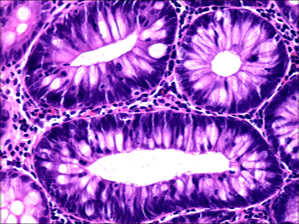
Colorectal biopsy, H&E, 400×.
Diagnosis: low-grade dysplasia (intraepithelial neoplasia).